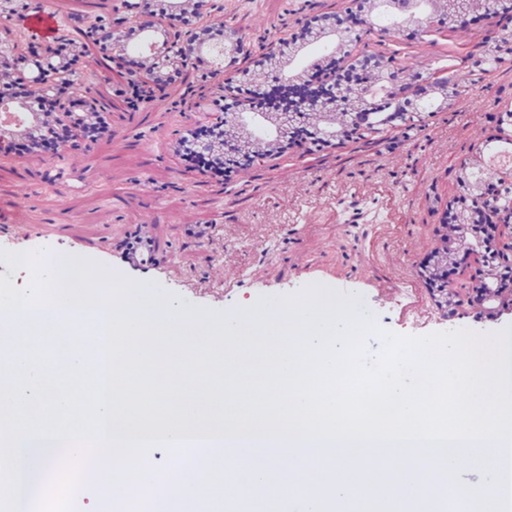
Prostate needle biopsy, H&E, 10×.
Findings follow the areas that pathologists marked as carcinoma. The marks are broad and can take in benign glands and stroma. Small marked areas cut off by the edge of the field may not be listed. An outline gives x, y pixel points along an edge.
Diagnosis: prostatic adenocarcinoma
Gleason pattern 4: about 80% of the tissue
Cribriform pattern: absent.
Pattern 4:
(0, 0) (0, 219) (353, 210) (421, 280) (511, 302) (511, 0)